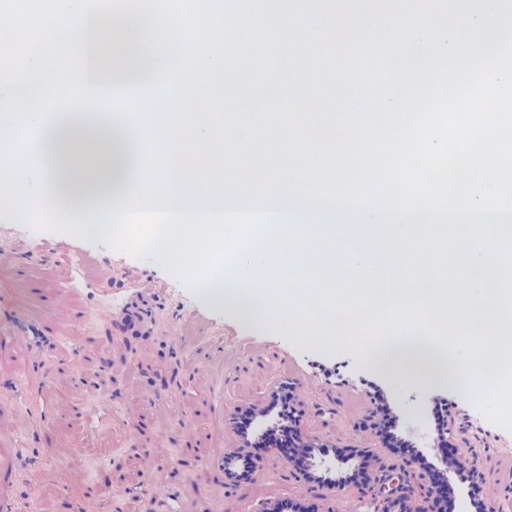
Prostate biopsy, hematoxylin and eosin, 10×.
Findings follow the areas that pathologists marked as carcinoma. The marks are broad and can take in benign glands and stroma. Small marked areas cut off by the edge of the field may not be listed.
Benign prostatic tissue; no carcinoma.